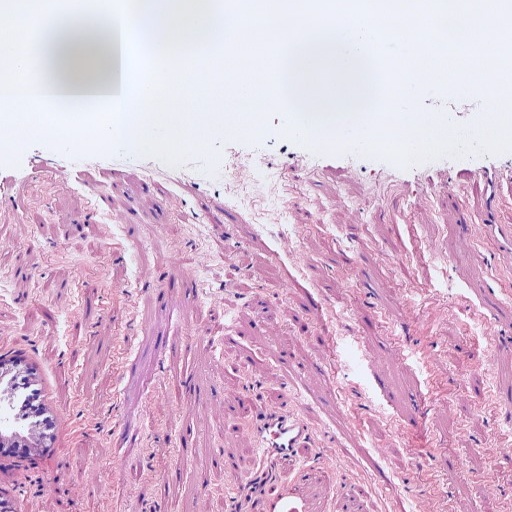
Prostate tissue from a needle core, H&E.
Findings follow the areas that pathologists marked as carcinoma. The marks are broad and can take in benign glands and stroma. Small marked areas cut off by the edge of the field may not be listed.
Benign prostatic tissue; no carcinoma.